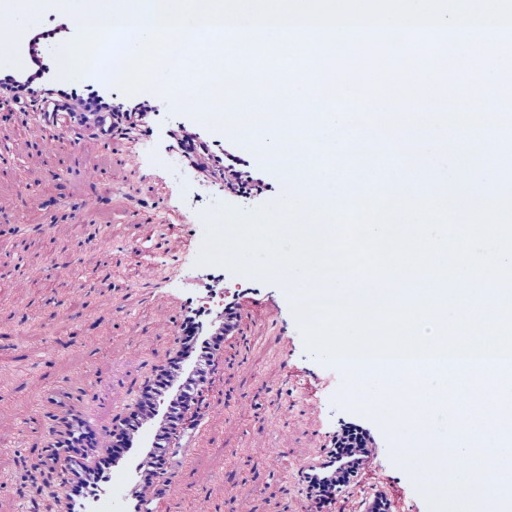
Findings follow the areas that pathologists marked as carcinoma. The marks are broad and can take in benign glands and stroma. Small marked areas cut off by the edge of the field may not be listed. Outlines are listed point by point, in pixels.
Prostate needle biopsy, H&E, 10×.
Benign prostatic tissue; no carcinoma.